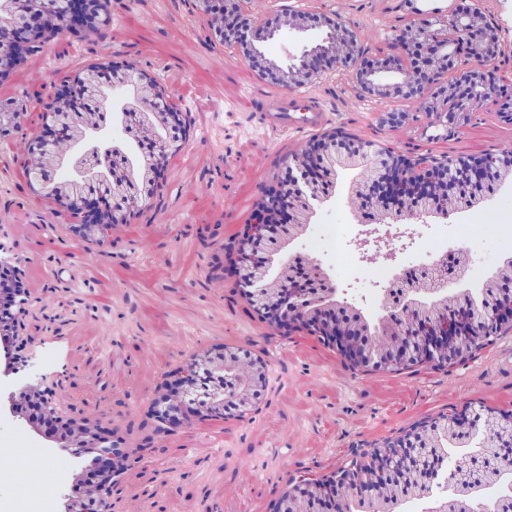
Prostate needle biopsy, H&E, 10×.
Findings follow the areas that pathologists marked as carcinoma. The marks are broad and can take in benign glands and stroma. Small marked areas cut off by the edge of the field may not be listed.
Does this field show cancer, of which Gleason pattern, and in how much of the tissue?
Yes: adenocarcinoma, Gleason pattern 3.
Pattern 3 in about 10% of the tissue.